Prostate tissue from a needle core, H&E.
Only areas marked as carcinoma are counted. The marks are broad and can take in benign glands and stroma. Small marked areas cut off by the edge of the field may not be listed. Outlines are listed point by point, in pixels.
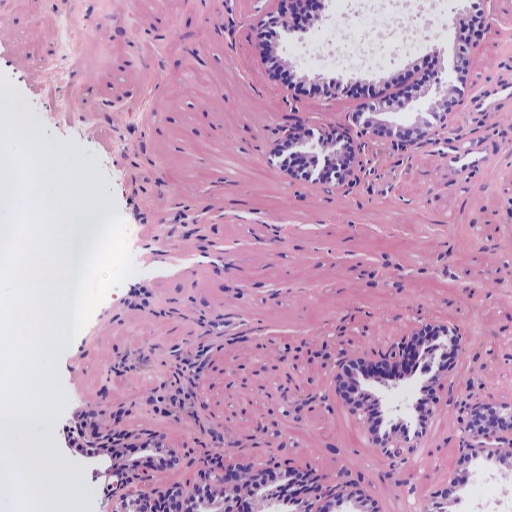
Benign prostatic tissue; no carcinoma.